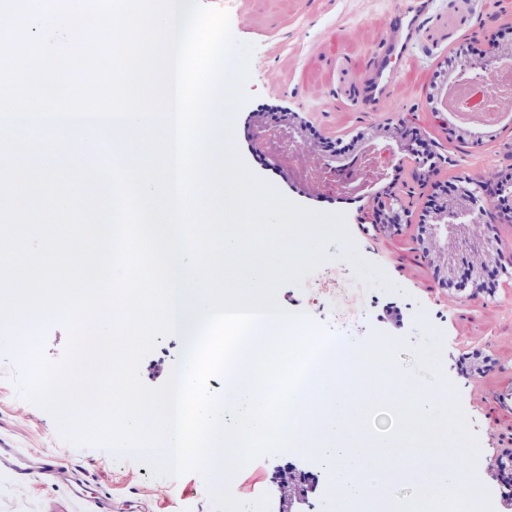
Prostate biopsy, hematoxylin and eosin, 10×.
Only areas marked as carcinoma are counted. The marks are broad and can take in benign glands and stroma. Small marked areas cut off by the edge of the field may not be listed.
Diagnosis: adenocarcinoma
Gleason pattern 3: about 40% of the tissue